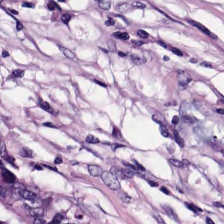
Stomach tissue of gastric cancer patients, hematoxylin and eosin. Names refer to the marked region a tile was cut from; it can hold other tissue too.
Tissue class: stroma.
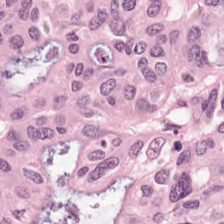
Tissue class: tumor epithelium.
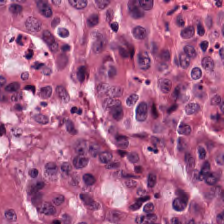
Tissue class: tumor epithelium.
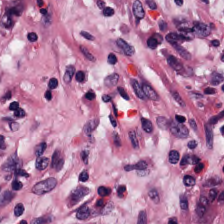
Tissue class: stroma.
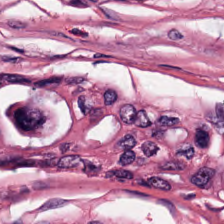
Tissue class: tumor epithelium.
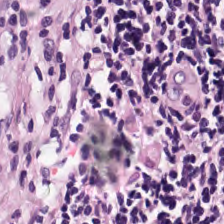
Tissue class: lymphocyte aggregate.